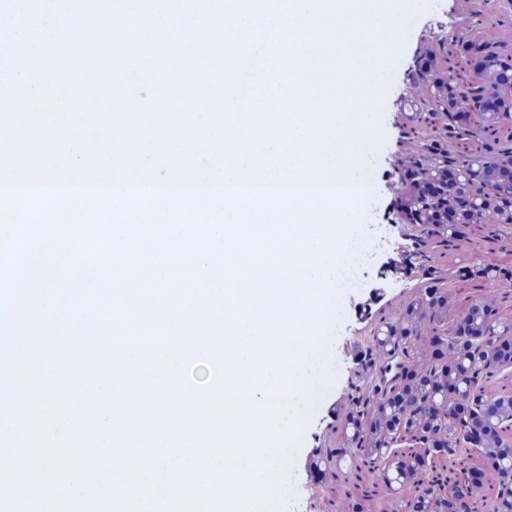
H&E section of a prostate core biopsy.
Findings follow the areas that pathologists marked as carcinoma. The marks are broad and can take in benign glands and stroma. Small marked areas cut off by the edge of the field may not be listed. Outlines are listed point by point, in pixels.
Diagnosis: adenocarcinoma of the prostate
Gleason pattern 4: about 50% of the tissue
Pattern 4:
511,306 419,313 381,334 309,434 302,511 511,511